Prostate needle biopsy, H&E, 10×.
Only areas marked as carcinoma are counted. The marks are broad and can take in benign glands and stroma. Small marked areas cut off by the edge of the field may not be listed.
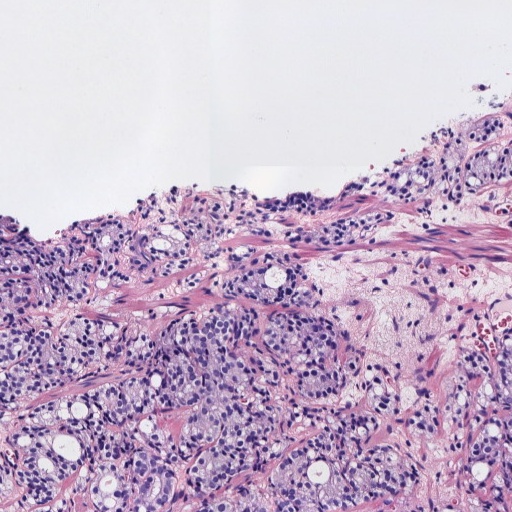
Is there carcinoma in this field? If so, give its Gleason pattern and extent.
Yes: adenocarcinoma, Gleason pattern 4.
Pattern 4 in nearly all of the tissue.